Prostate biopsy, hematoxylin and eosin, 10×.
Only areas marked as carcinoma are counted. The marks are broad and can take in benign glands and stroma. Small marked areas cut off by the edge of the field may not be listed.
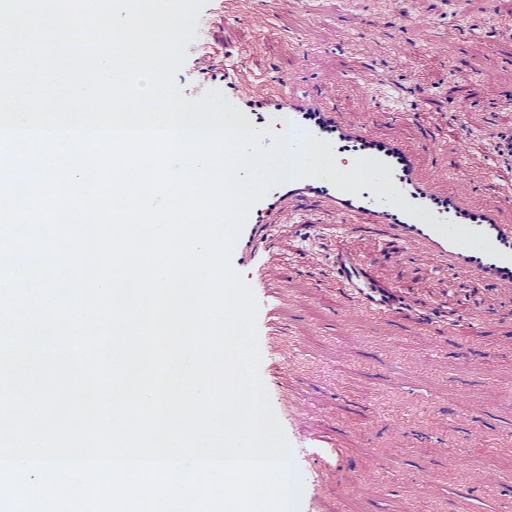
No carcinoma. Benign prostate.